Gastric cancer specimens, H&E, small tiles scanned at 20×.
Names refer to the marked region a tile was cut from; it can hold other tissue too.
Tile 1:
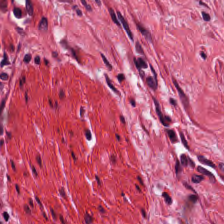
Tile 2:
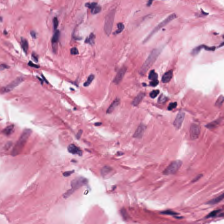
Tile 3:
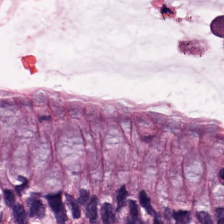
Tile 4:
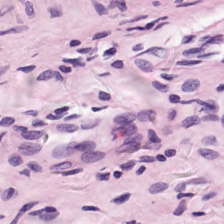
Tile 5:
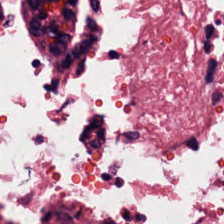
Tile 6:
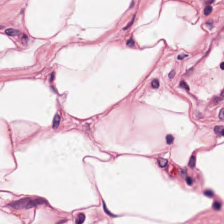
Tile 1: muscle.
Tile 2: muscle.
Tile 3: normal mucosa.
Tile 4: stroma.
Tile 5: debris.
Tile 6: adipose tissue.